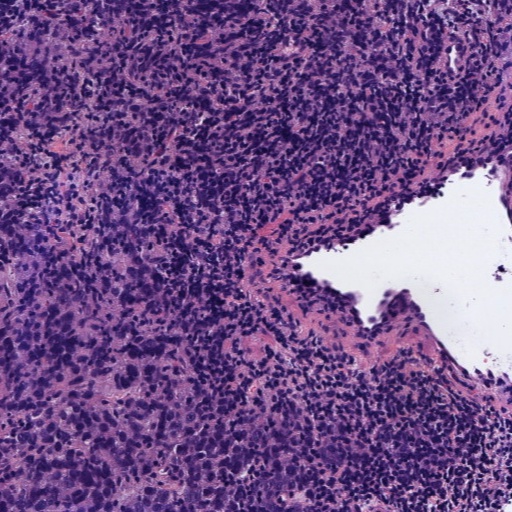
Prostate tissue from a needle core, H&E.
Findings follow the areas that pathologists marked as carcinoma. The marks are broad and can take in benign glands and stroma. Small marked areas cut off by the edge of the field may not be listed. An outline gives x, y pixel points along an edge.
Adenocarcinoma of the prostate, Gleason pattern 5 in about 85% of the tissue.
Pattern 5:
(0, 0) (0, 511) (374, 490) (485, 511) (504, 472) (480, 416) (337, 372) (242, 277) (511, 96) (511, 0)